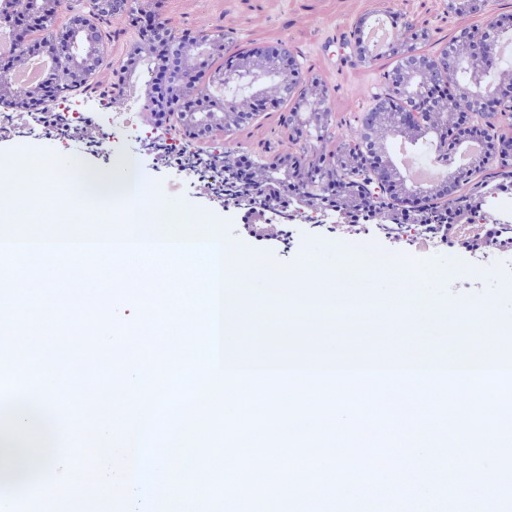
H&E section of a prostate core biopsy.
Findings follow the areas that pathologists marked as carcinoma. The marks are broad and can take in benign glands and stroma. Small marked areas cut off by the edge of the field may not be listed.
Adenocarcinoma of the prostate, Gleason pattern 3 in nearly all of the tissue.